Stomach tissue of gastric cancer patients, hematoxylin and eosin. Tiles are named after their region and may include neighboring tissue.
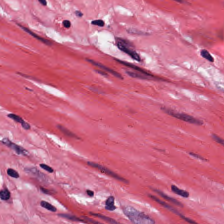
Region of muscle.
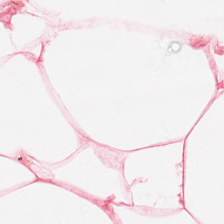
Region of adipose tissue.
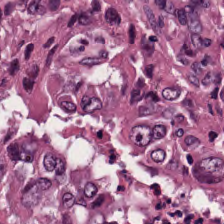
Region of tumor epithelium.
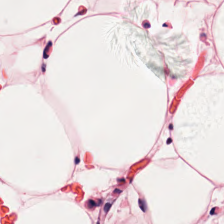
Region of adipose tissue.